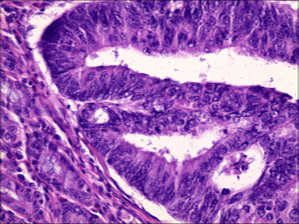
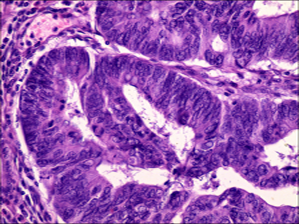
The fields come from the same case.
Endoscopic biopsy of the large bowel, hematoxylin and eosin.
Diagnosis: colorectal adenocarcinoma.